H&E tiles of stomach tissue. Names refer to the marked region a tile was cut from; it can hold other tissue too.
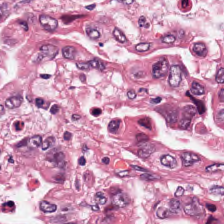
Region of tumor epithelium.
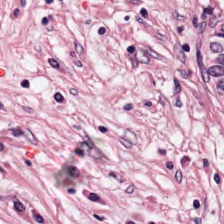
Region of stroma.
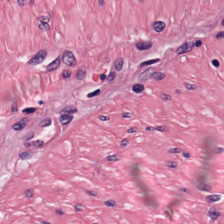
Region of muscle.
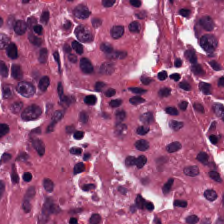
Region of tumor epithelium.
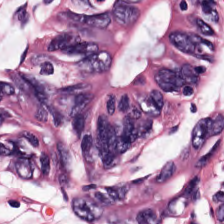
Region of tumor epithelium.
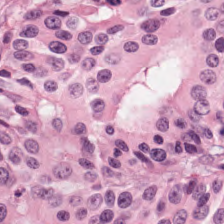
Region of tumor epithelium.